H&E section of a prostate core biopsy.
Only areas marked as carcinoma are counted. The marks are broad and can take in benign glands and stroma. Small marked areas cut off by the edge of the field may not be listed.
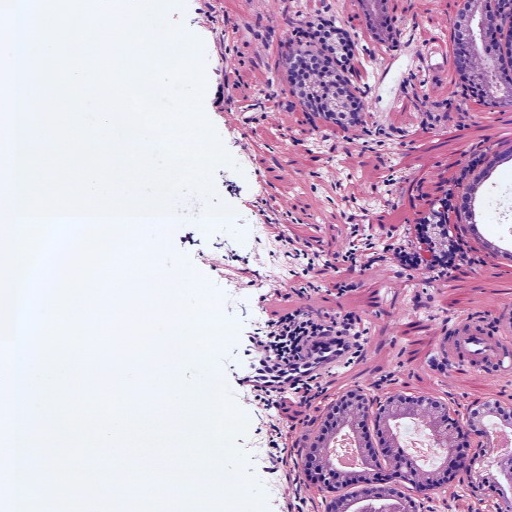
Adenocarcinoma of the prostate, Gleason pattern 3 in about 20% of the tissue.